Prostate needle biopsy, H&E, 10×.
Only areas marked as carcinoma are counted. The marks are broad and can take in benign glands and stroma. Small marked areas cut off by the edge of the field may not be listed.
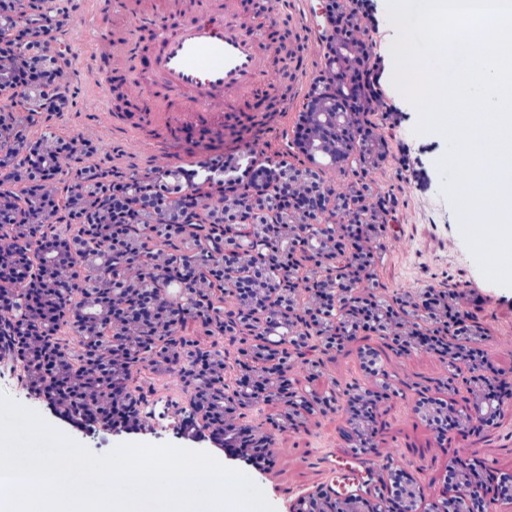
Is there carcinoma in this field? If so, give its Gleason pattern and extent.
Yes: prostatic adenocarcinoma, Gleason pattern 4.
Pattern 4 in nearly all of the tissue.
Cribriform pattern: absent.